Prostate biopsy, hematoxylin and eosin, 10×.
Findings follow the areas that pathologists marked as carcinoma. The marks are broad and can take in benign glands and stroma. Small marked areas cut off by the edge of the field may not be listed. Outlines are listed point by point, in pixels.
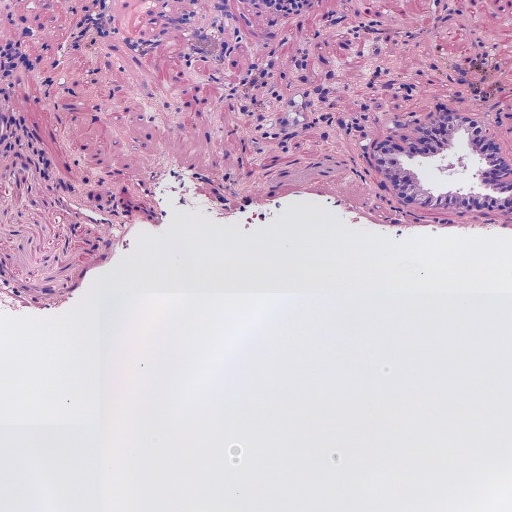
No carcinoma. Benign prostate.